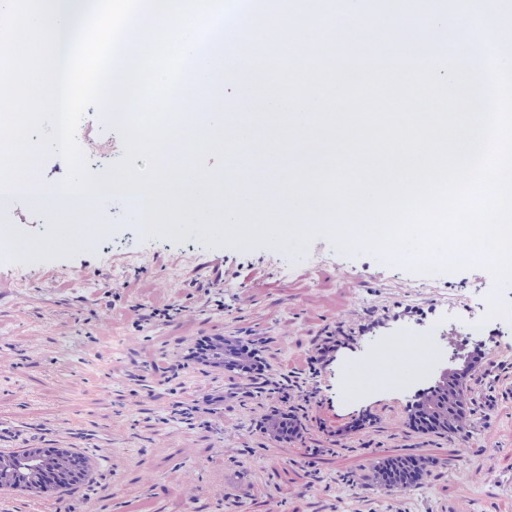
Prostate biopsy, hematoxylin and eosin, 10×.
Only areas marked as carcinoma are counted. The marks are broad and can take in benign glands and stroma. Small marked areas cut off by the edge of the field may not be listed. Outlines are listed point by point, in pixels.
Diagnosis: adenocarcinoma
Gleason pattern 3: about 25% of the tissue
Pattern 3:
(94, 449) (69, 436) (0, 444) (0, 511) (34, 511) (83, 490) (94, 480) (95, 461) (96, 477)
(192, 334) (196, 355) (247, 394) (243, 426) (275, 456) (314, 460) (365, 476) (385, 511) (433, 511) (435, 492) (426, 469) (453, 453) (466, 432) (468, 406) (491, 379) (496, 364) (491, 349) (480, 348) (459, 357) (426, 389) (399, 401) (336, 410) (324, 405) (321, 394) (295, 389) (260, 348) (232, 329) (201, 324)